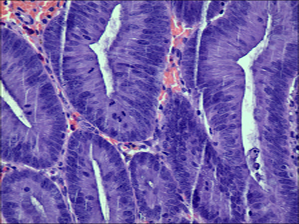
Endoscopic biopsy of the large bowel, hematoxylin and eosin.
Impression: high-grade intraepithelial neoplasia.